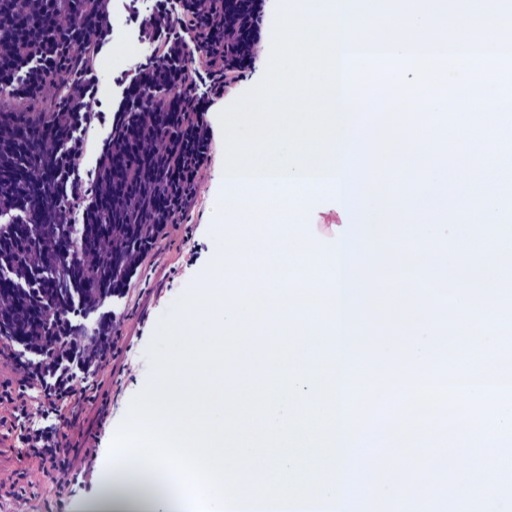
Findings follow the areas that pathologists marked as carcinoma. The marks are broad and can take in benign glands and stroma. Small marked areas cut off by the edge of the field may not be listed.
Prostate tissue from a needle core, H&E.
Adenocarcinoma of the prostate, Gleason pattern 5 in under 5% of the tissue.